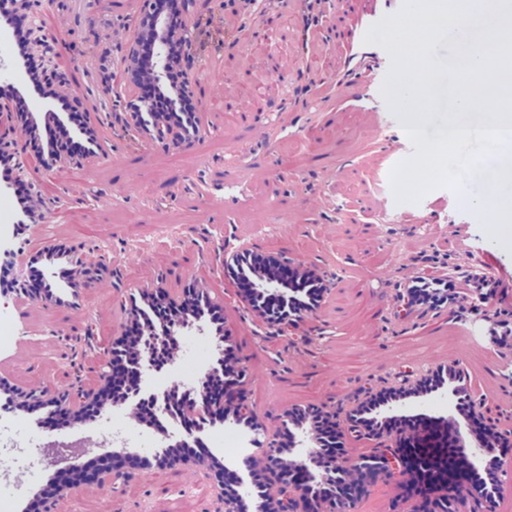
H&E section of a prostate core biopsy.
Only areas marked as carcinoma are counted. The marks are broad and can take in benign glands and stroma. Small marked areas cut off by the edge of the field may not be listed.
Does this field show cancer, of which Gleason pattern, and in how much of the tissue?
Benign prostatic tissue; no carcinoma.